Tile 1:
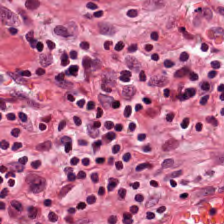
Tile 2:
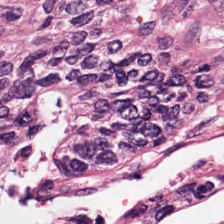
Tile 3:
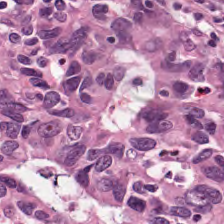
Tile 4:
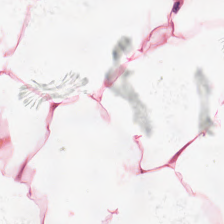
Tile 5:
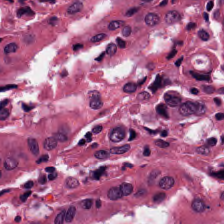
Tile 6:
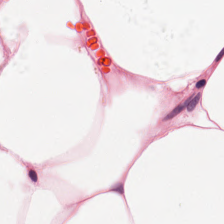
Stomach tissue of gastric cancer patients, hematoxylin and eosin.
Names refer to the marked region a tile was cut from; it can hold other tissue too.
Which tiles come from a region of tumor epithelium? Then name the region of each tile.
Tiles 2, 3 and 5.
Tile 1: lymphocyte aggregate.
Tile 2: tumor epithelium.
Tile 3: tumor epithelium.
Tile 4: adipose tissue.
Tile 5: tumor epithelium.
Tile 6: adipose tissue.